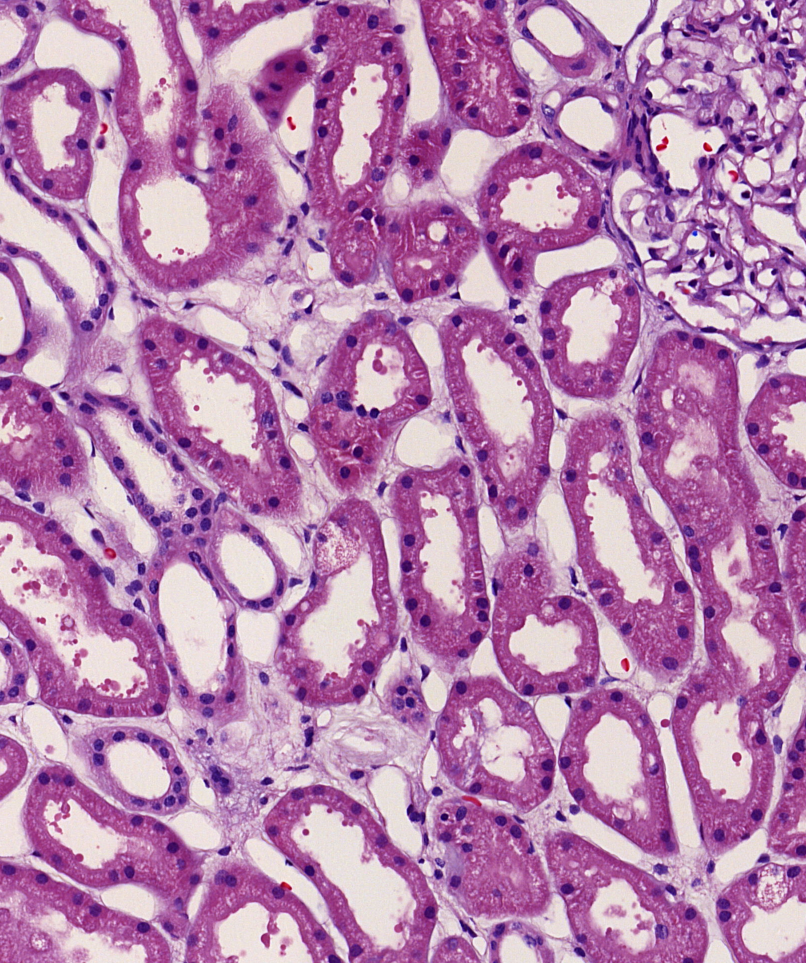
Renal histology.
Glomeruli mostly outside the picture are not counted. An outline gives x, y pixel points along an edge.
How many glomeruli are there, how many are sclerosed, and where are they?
One non-sclerosed glomerulus.
Non-sclerosed:
- 649,0 608,110 623,235 650,291 699,330 805,345 805,0 (cut by the edge)